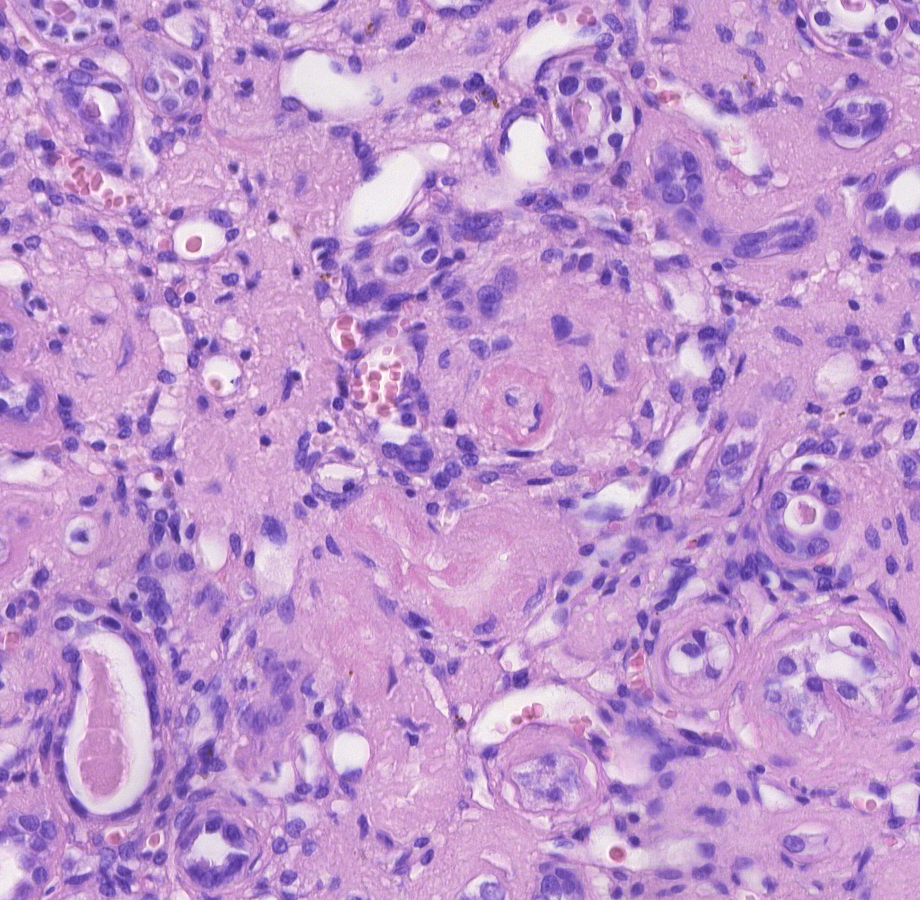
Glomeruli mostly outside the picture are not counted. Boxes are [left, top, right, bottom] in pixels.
Section of human kidney stained with hematoxylin and eosin.
This field holds no glomerulus.